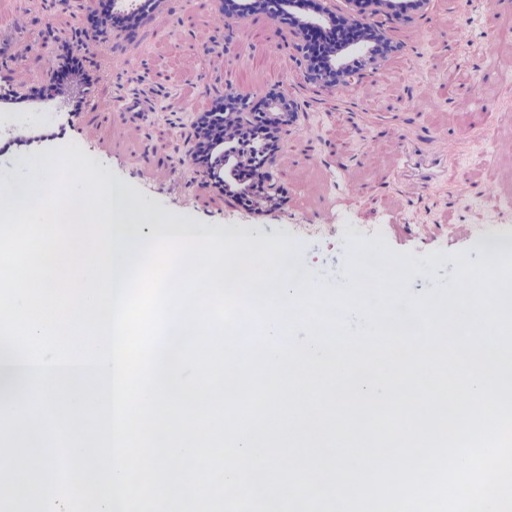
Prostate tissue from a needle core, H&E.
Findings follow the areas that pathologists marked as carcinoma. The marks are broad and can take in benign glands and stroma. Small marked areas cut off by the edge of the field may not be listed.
Benign prostatic tissue; no carcinoma.